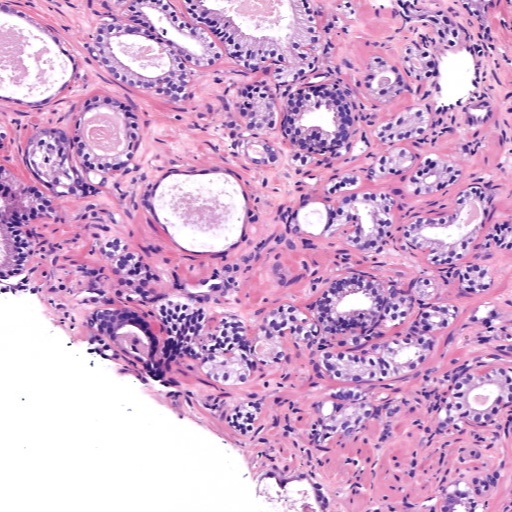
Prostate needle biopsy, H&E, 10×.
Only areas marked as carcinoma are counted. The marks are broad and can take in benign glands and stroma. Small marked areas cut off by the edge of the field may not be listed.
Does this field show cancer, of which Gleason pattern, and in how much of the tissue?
Yes: prostatic adenocarcinoma, Gleason pattern 3.
Pattern 3 in about 30% of the tissue.